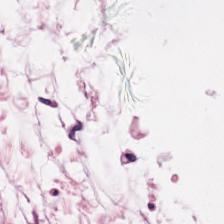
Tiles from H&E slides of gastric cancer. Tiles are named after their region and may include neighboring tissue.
Mucin.
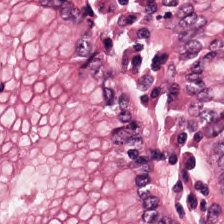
Normal gastric mucosa.
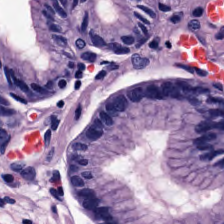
Tumor epithelium.
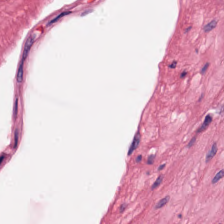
Smooth muscle.
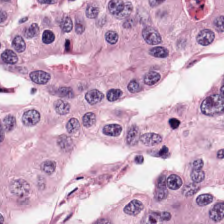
Tumor epithelium.
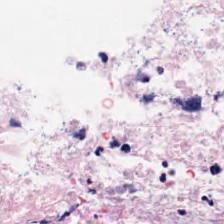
Debris.